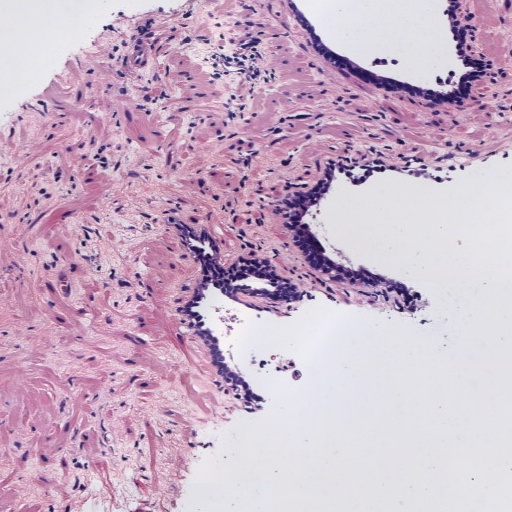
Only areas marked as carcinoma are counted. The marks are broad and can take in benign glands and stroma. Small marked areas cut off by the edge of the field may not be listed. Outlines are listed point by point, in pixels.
Prostate biopsy, hematoxylin and eosin, 10×.
No carcinoma. Benign prostate.